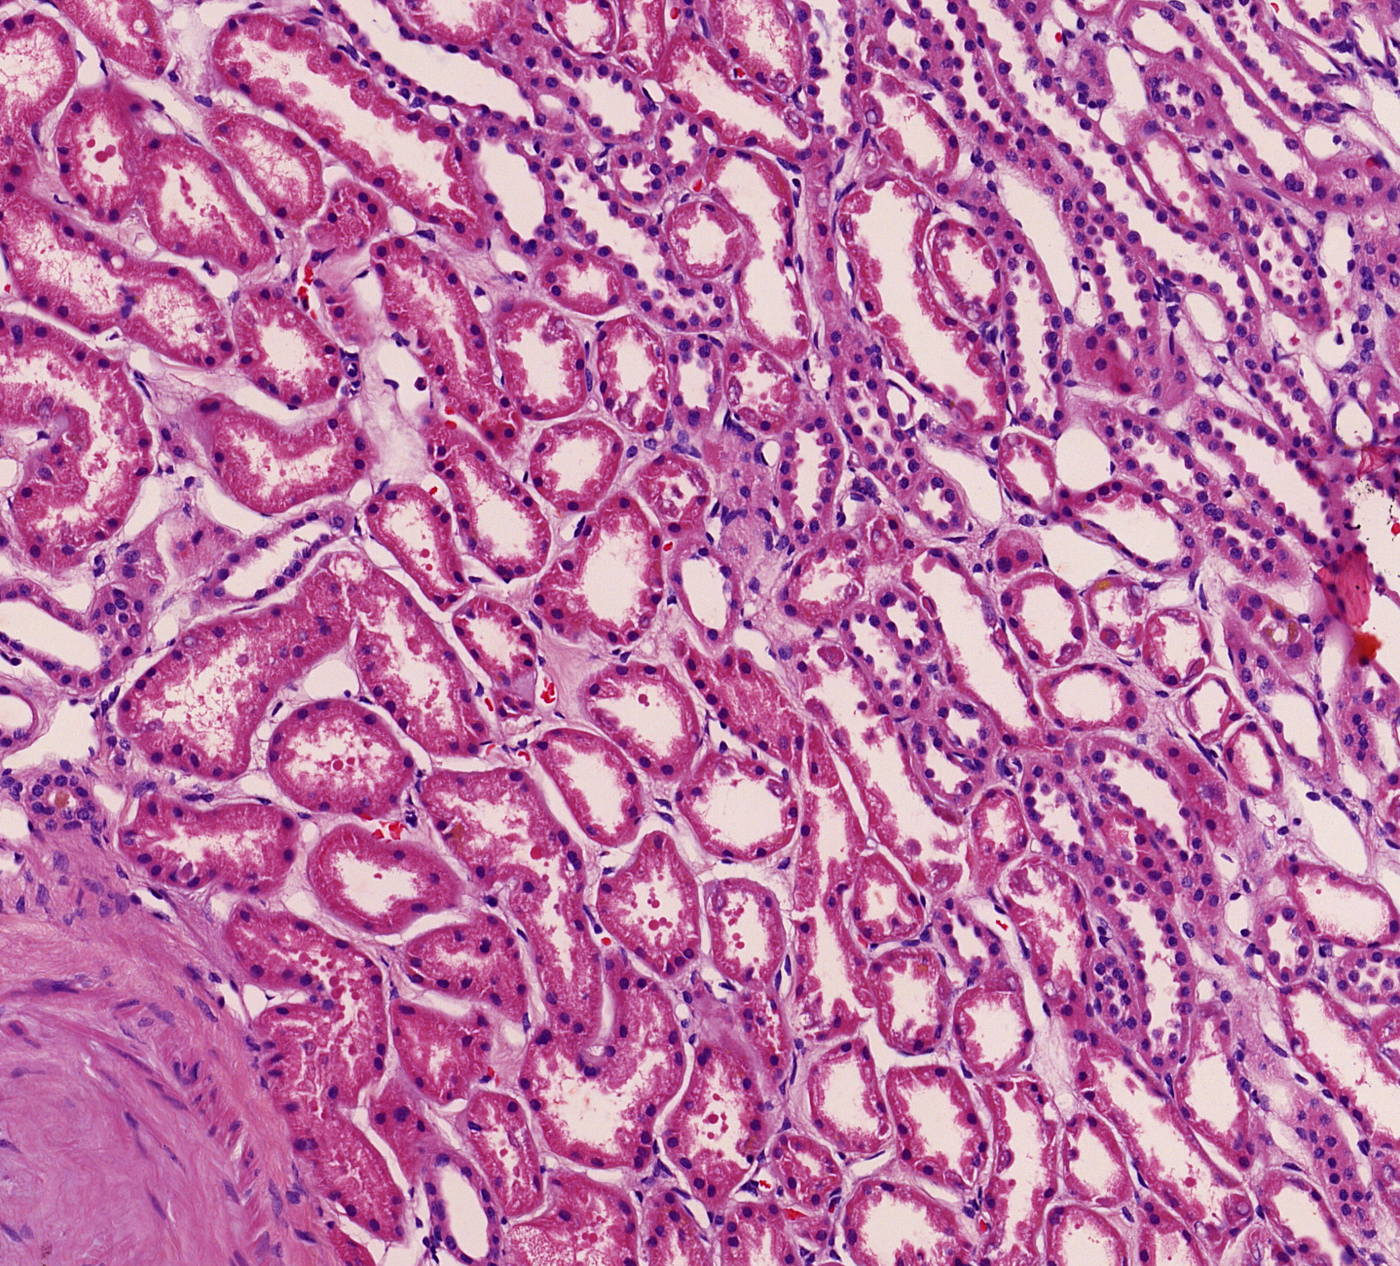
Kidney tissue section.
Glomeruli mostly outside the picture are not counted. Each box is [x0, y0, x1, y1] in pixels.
No glomeruli in this field.